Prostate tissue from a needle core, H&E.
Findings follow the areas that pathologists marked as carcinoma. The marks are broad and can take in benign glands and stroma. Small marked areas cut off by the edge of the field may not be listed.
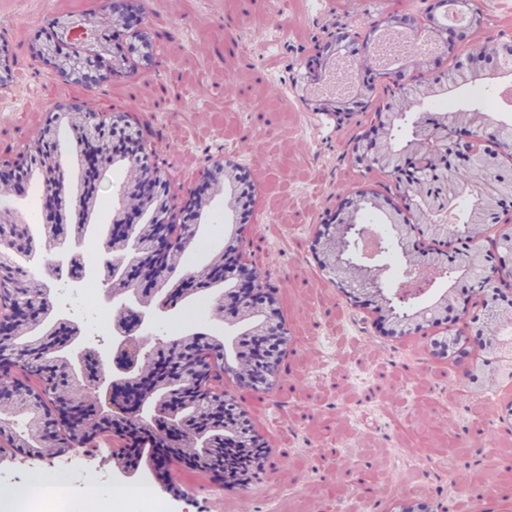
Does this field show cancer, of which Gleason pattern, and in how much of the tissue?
Yes: adenocarcinoma of the prostate, Gleason pattern 3.
Pattern 3 in about 30% of the tissue.